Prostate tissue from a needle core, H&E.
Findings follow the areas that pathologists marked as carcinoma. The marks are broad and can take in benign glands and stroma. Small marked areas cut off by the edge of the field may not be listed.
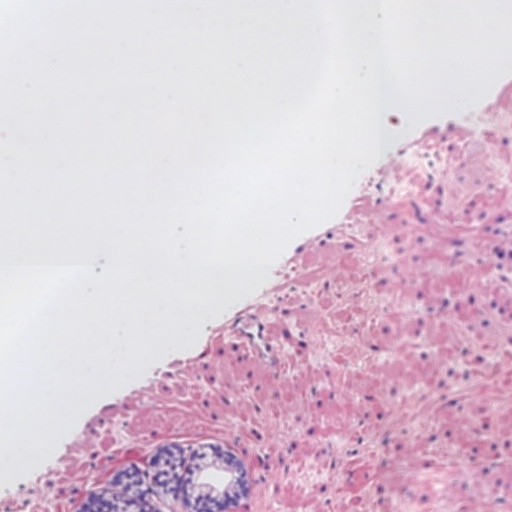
No carcinoma. Benign prostate.